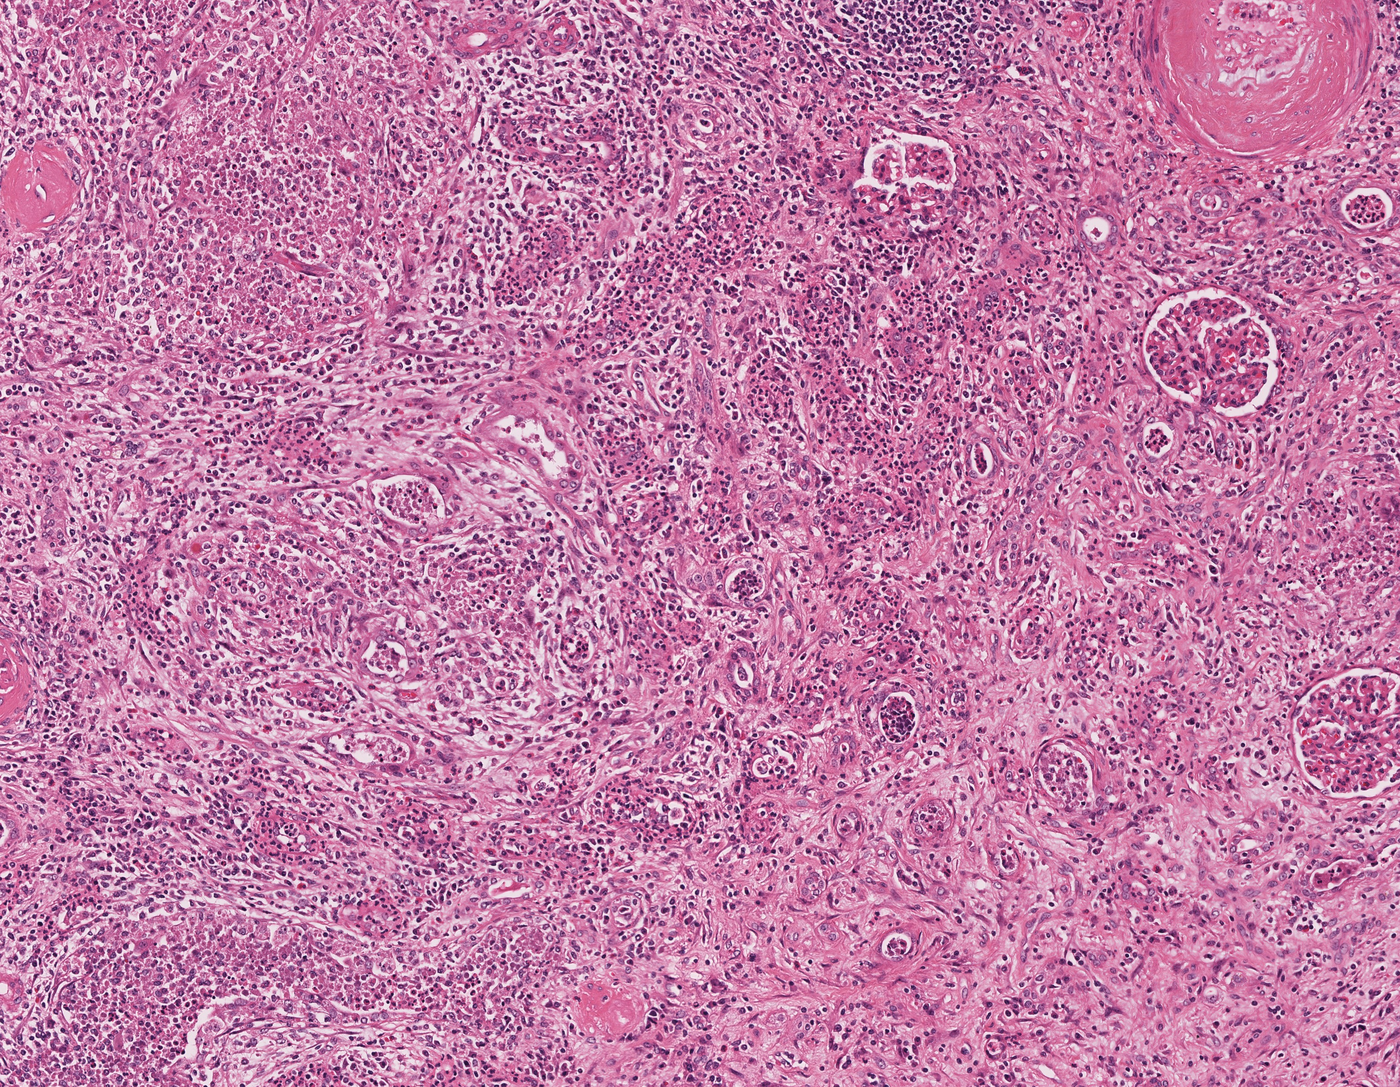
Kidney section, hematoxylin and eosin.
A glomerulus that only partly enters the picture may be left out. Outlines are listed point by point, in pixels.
5 glomeruli: 4 non-sclerosed and 1 sclerotic.
Non-sclerosed:
- 372,478 375,513 398,541 434,538 452,512 440,476 405,467
- 944,131 903,123 856,141 845,174 854,208 888,216 926,215 955,195 961,158
- 1151,303 1135,338 1143,373 1162,396 1203,420 1261,420 1283,390 1286,353 1278,319 1259,296 1222,284 1181,284
- 1320,672 1293,697 1284,722 1291,766 1319,792 1352,802 1389,799 1399,792 1399,661 1359,659 (cut by the edge)
Sclerotic:
- 49,139 11,155 0,183 0,201 25,230 67,229 85,193 72,151